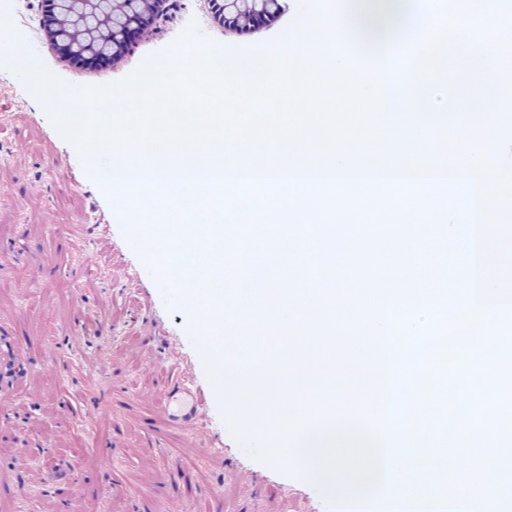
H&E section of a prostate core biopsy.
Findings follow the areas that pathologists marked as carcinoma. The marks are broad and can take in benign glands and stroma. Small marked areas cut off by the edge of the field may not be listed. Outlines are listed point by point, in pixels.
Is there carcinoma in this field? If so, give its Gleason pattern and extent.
No carcinoma. Benign prostate.